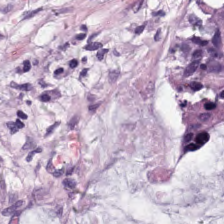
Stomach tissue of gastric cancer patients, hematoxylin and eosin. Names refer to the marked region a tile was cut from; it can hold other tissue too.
Tissue type: mucus.
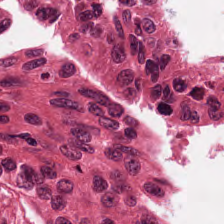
Tissue type: tumor epithelium.
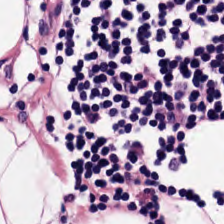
Tissue type: lymphocyte aggregate.
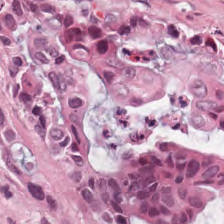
Tissue type: tumor epithelium.